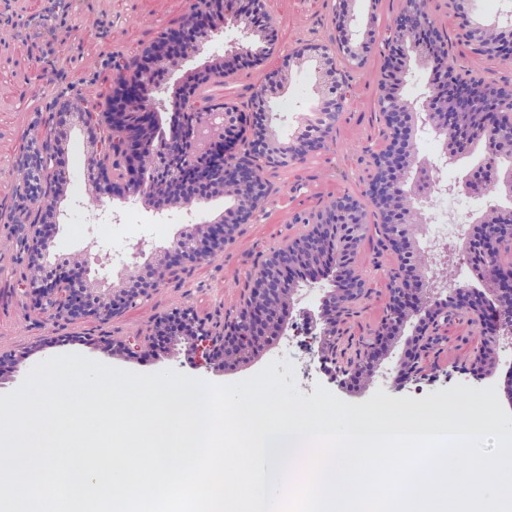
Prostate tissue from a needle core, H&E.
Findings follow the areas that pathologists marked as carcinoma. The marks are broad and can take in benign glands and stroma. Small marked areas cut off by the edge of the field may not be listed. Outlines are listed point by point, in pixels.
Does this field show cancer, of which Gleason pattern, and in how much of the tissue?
Benign prostatic tissue; no carcinoma.